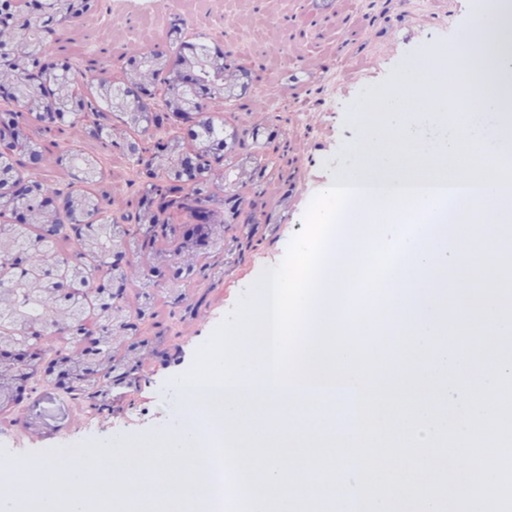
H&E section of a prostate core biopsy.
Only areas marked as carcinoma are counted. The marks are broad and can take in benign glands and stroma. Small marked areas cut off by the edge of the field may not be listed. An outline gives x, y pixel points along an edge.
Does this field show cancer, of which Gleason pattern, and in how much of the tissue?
Yes: adenocarcinoma of the prostate, Gleason pattern 4.
Pattern 4 in about 80% of the tissue.
Pattern 4:
0,0 0,430 75,436 137,404 231,288 302,127 234,52 121,1